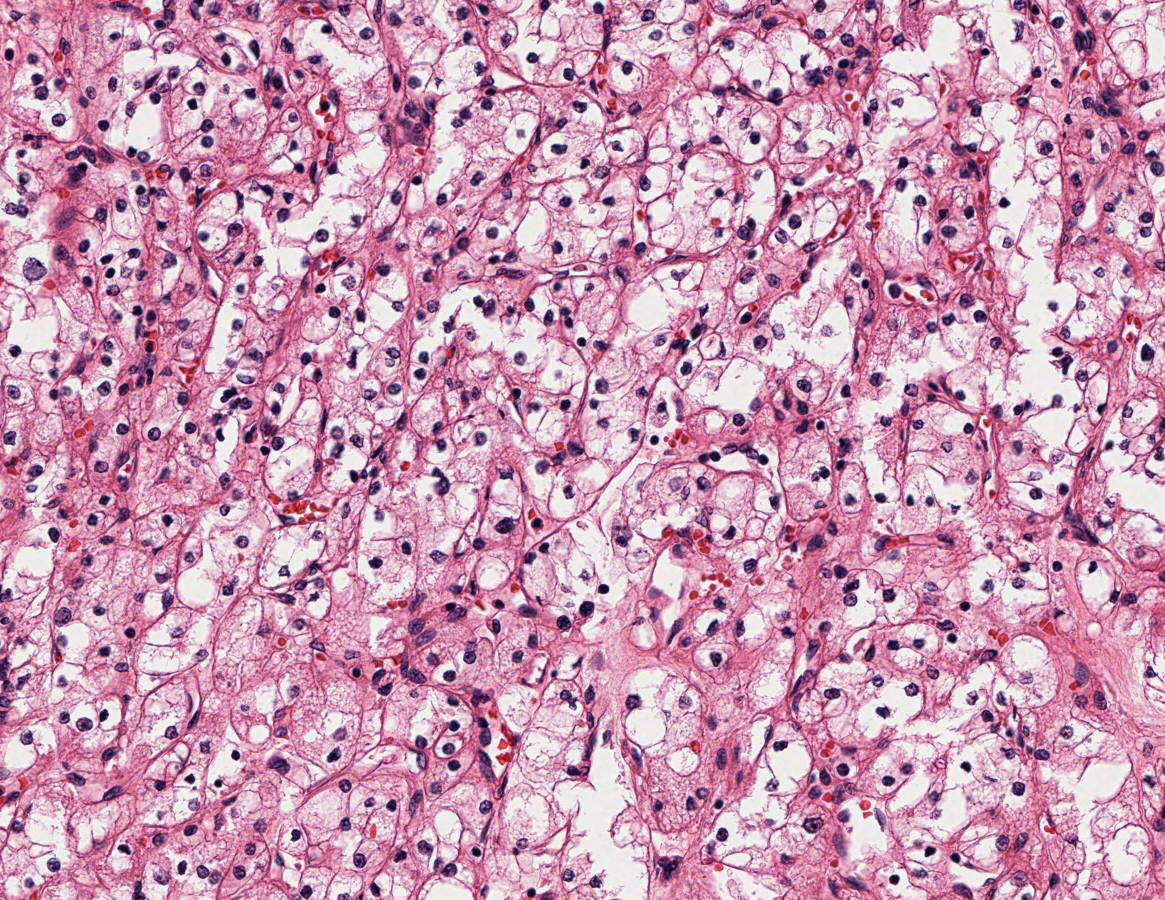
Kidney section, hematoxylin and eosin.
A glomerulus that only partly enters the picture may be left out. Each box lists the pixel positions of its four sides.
This field holds no glomerulus.